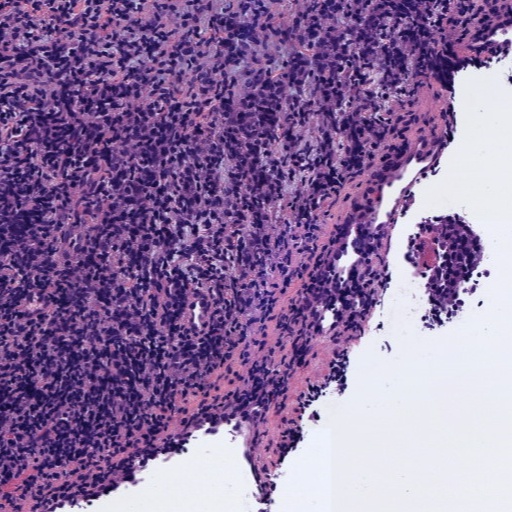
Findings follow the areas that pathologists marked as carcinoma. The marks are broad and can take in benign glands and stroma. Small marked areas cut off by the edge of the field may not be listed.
Prostate needle biopsy, H&E, 10×.
Prostatic adenocarcinoma, Gleason pattern 5 in about 75% of the tissue.